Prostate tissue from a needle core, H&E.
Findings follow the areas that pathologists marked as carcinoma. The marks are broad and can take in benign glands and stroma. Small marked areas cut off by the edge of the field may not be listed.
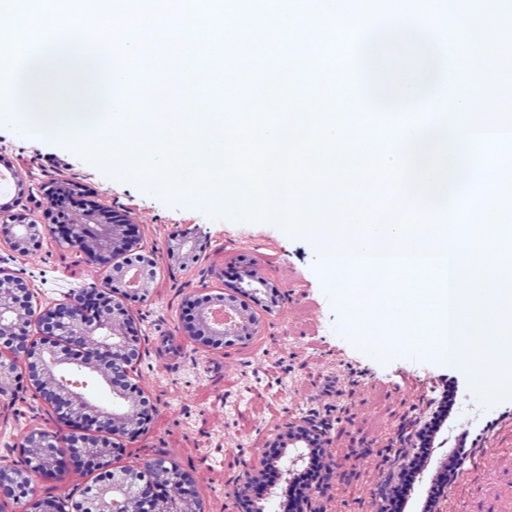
Adenocarcinoma, Gleason pattern 3 in about 45% and pattern 4 in under 5% of the tissue.